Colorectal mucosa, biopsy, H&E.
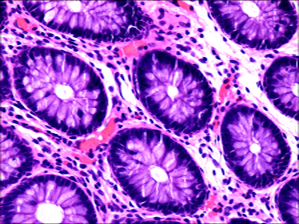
Findings: bland colorectal crypts without dysplasia.